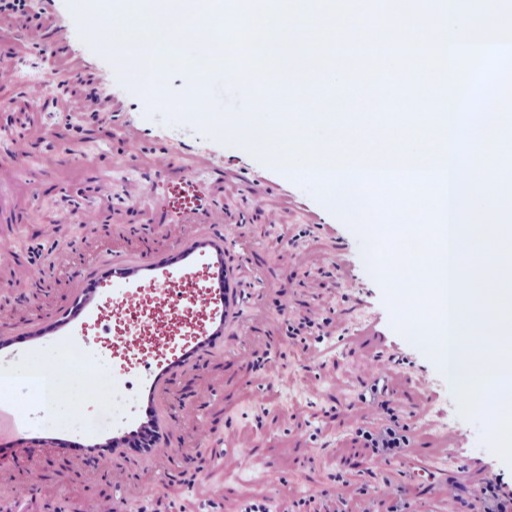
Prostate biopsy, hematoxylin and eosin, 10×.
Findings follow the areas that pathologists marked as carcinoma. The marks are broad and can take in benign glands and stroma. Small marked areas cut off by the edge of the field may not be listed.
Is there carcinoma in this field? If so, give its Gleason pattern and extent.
Yes: adenocarcinoma, Gleason pattern 5.
Pattern 5 in under 5% of the tissue.